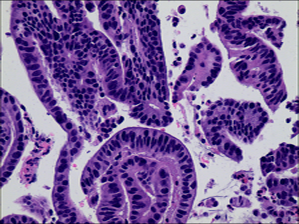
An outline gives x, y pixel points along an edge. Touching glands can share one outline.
Colorectal mucosa, biopsy, H&E.
Tumor epithelium:
(1, 88) (0, 185) (4, 179) (10, 174) (20, 157) (20, 151) (23, 146) (21, 140) (22, 127) (19, 119) (19, 110) (12, 97)
(13, 0) (8, 34) (38, 97) (68, 135) (55, 173) (56, 223) (88, 223) (69, 198) (67, 174) (84, 139) (101, 140) (122, 120) (110, 117) (115, 107) (108, 98) (134, 104) (133, 115) (147, 123) (172, 119) (152, 14) (156, 0)
(112, 136) (81, 180) (99, 222) (185, 223) (195, 173) (183, 144) (172, 136) (155, 139) (147, 131)
(209, 44) (199, 44) (190, 54) (184, 71) (175, 82) (174, 101) (177, 93) (186, 89) (196, 90) (202, 85) (207, 85) (218, 73) (220, 53)
(225, 99) (207, 111) (203, 129) (211, 144) (216, 144) (221, 152) (238, 161) (241, 158) (240, 150) (217, 132) (218, 130) (225, 127) (243, 133) (244, 140) (248, 141) (254, 132) (257, 134) (267, 119) (267, 114) (261, 110) (257, 103) (247, 105) (232, 99)
(220, 0) (215, 24) (229, 56) (240, 60) (235, 65) (240, 71) (240, 81) (258, 88) (268, 106) (276, 108) (284, 99) (285, 90) (272, 48) (281, 44) (283, 20) (274, 16) (243, 16) (244, 0)
(281, 143) (261, 158) (261, 168) (269, 190) (278, 196) (279, 201) (284, 205) (295, 205) (293, 197) (298, 196) (298, 146)
Impression: colorectal adenocarcinoma.